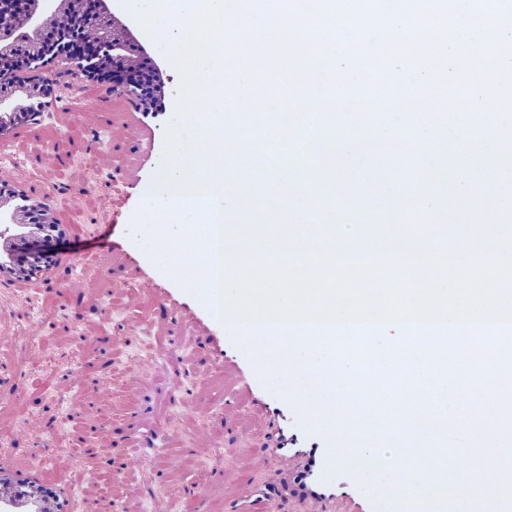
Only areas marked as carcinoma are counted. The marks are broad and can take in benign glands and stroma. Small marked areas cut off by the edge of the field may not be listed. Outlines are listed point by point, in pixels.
Prostate needle biopsy, H&E, 10×.
No carcinoma. Benign prostate.